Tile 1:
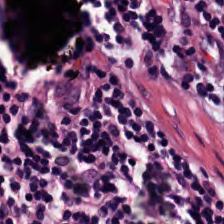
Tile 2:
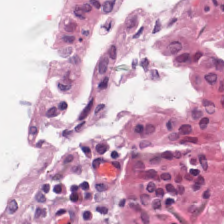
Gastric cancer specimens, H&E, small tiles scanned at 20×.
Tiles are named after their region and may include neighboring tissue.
Tile 1: lymphocyte aggregate.
Tile 2: tumor epithelium.